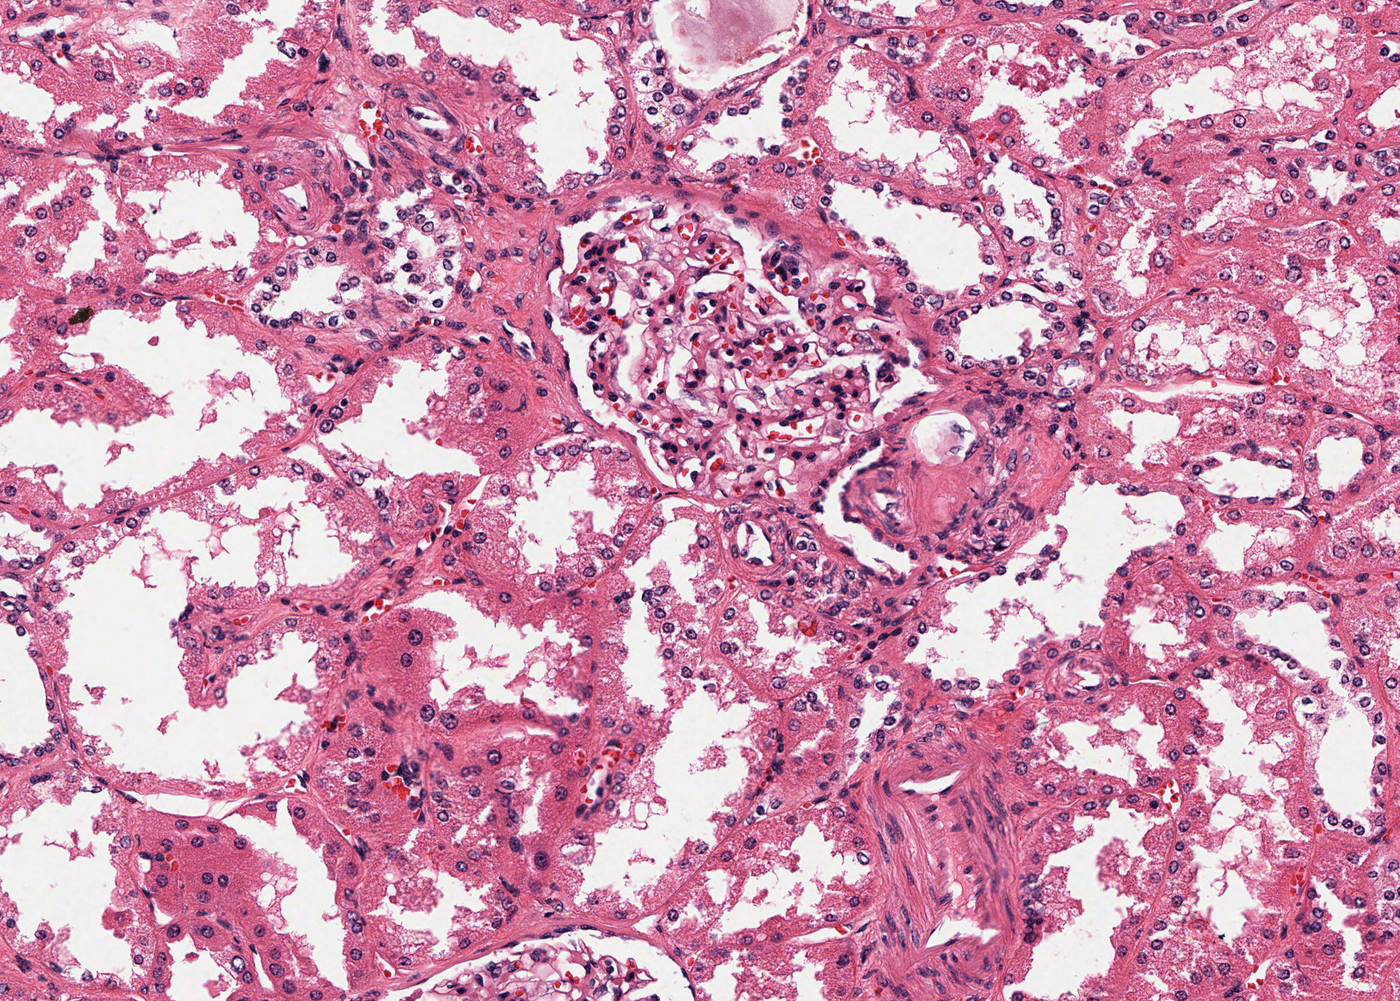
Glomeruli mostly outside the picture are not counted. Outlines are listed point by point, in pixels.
Section of human kidney stained with hematoxylin and eosin.
One normal glomerulus.
Normal:
- 533,267 534,335 556,399 594,453 657,492 786,512 896,445 927,384 914,316 874,263 819,220 756,198 630,181 570,211